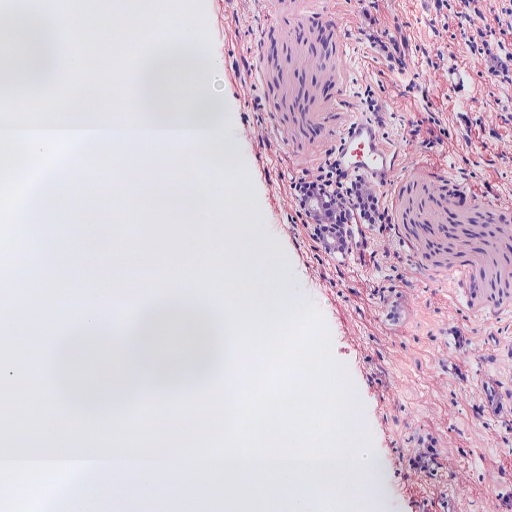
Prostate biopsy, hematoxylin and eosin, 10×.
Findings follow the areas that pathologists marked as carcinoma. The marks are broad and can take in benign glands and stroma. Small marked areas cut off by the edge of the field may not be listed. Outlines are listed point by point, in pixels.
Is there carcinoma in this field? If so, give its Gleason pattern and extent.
Yes: prostatic adenocarcinoma, Gleason pattern 5.
Pattern 5 in about 30% of the tissue.
Pattern 5:
381,186 376,192 372,183 352,177 345,185 345,196 342,198 327,190 315,191 313,205 319,215 319,223 315,227 315,236 322,253 326,257 357,252 358,249 349,237 350,219 354,209 364,218 367,232 373,237 379,236 382,231 380,197 383,189
359,0 355,23 364,49 422,115 409,119 402,148 422,146 418,137 430,122 444,139 427,138 425,149 458,151 487,194 511,212 502,166 511,159 511,0 418,0 426,48 398,17 386,30 377,0
377,285 360,295 360,300 374,305 377,325 390,331 415,331 428,338 442,354 433,361 440,373 454,382 474,388 486,404 485,407 470,405 466,414 470,413 473,420 462,431 448,423 435,435 427,433 420,424 415,424 409,430 386,432 387,452 397,469 409,476 429,477 436,486 430,498 417,502 416,511 460,511 458,494 450,483 455,480 440,452 439,442 446,434 466,445 479,428 488,428 499,445 511,450 511,339 506,343 500,333 491,328 484,335 485,347 476,351 470,345 470,337 460,326 411,327 407,324 408,306 404,302 407,290